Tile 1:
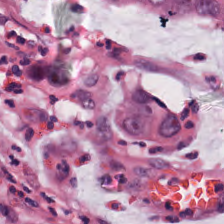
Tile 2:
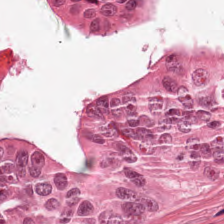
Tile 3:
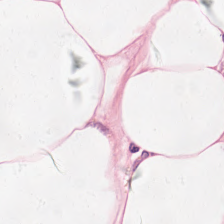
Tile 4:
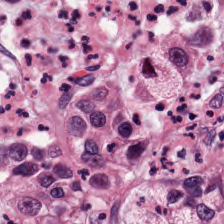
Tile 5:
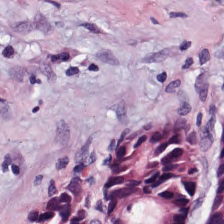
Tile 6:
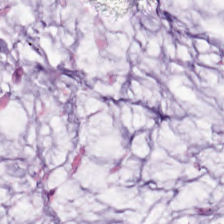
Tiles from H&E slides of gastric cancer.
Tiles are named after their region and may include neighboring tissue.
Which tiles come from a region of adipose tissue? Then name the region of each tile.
Tile 3.
Tile 1: tumor epithelium.
Tile 2: tumor epithelium.
Tile 3: adipose tissue.
Tile 4: tumor epithelium.
Tile 5: stroma.
Tile 6: mucus.